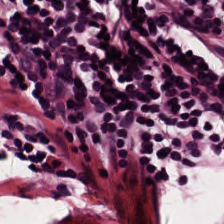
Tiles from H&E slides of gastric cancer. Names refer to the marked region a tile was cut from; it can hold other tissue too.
Region of lymphocyte aggregate.